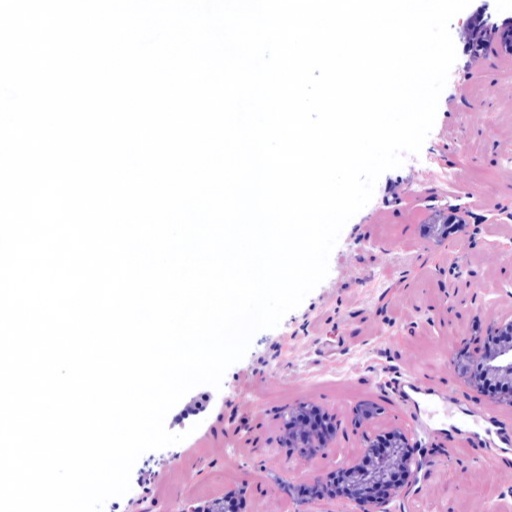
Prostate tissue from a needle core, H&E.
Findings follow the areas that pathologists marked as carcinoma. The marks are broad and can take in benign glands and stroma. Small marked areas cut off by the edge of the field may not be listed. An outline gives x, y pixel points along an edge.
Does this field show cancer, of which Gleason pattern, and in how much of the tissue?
Yes: adenocarcinoma of the prostate, Gleason pattern 4.
Pattern 4 in about 20% of the tissue.
Pattern 4:
(420, 454) (378, 398) (357, 396) (342, 404) (325, 396) (293, 396) (260, 414) (280, 430) (287, 471) (186, 496) (182, 510) (386, 510) (403, 499) (420, 473)